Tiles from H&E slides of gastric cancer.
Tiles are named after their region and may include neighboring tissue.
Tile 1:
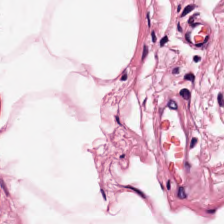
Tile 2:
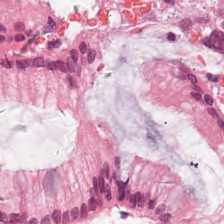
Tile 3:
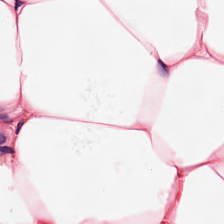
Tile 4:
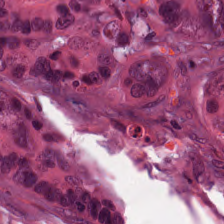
Tile 1: adipose tissue.
Tile 2: normal mucosa.
Tile 3: adipose tissue.
Tile 4: tumor epithelium.